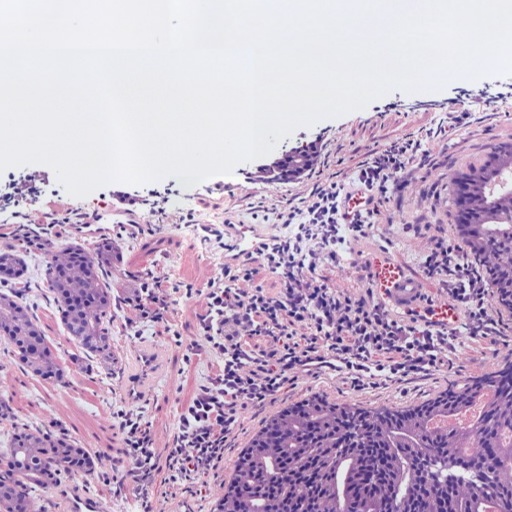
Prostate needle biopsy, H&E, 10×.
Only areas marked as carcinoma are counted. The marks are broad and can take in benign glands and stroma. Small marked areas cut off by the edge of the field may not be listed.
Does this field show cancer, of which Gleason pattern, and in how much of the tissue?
Yes: prostatic adenocarcinoma, Gleason pattern 4.
Pattern 4 in about 35% of the tissue.
There is a cribriform component.